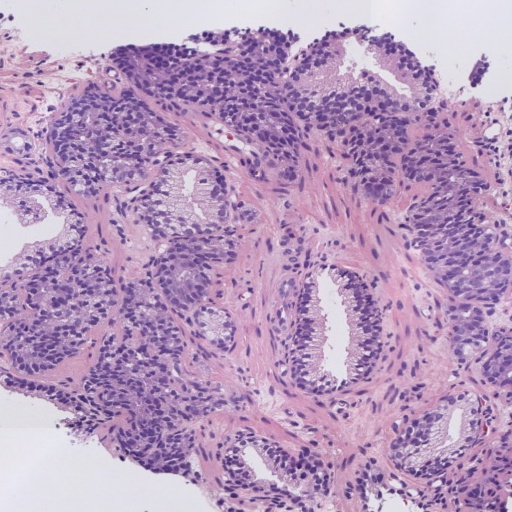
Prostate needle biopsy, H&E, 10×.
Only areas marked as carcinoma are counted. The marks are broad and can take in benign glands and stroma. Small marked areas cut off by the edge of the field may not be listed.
Adenocarcinoma, Gleason pattern 4 in about 70% and pattern 3 in under 5% of the tissue.
No cribriform glands.